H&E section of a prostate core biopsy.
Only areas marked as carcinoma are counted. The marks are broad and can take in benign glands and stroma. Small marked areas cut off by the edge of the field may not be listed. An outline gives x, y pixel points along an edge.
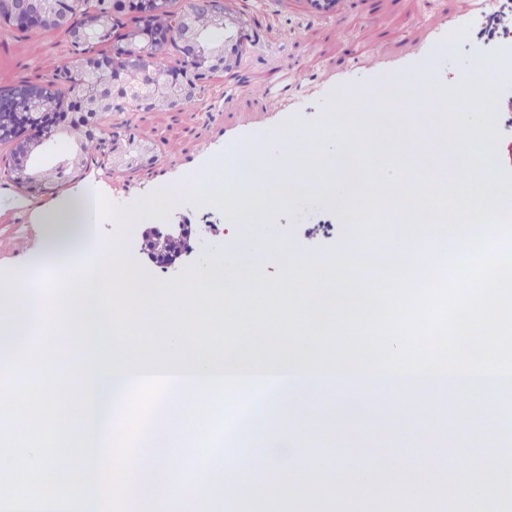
Adenocarcinoma of the prostate, Gleason pattern 3 in about 60% of the tissue.
Pattern 3:
0,226 21,225 33,205 89,177 118,188 157,180 172,143 144,128 179,122 192,94 220,94 266,51 272,34 255,1 0,0 6,33 32,50 0,76
302,8 307,16 319,19 373,19 399,0 302,0